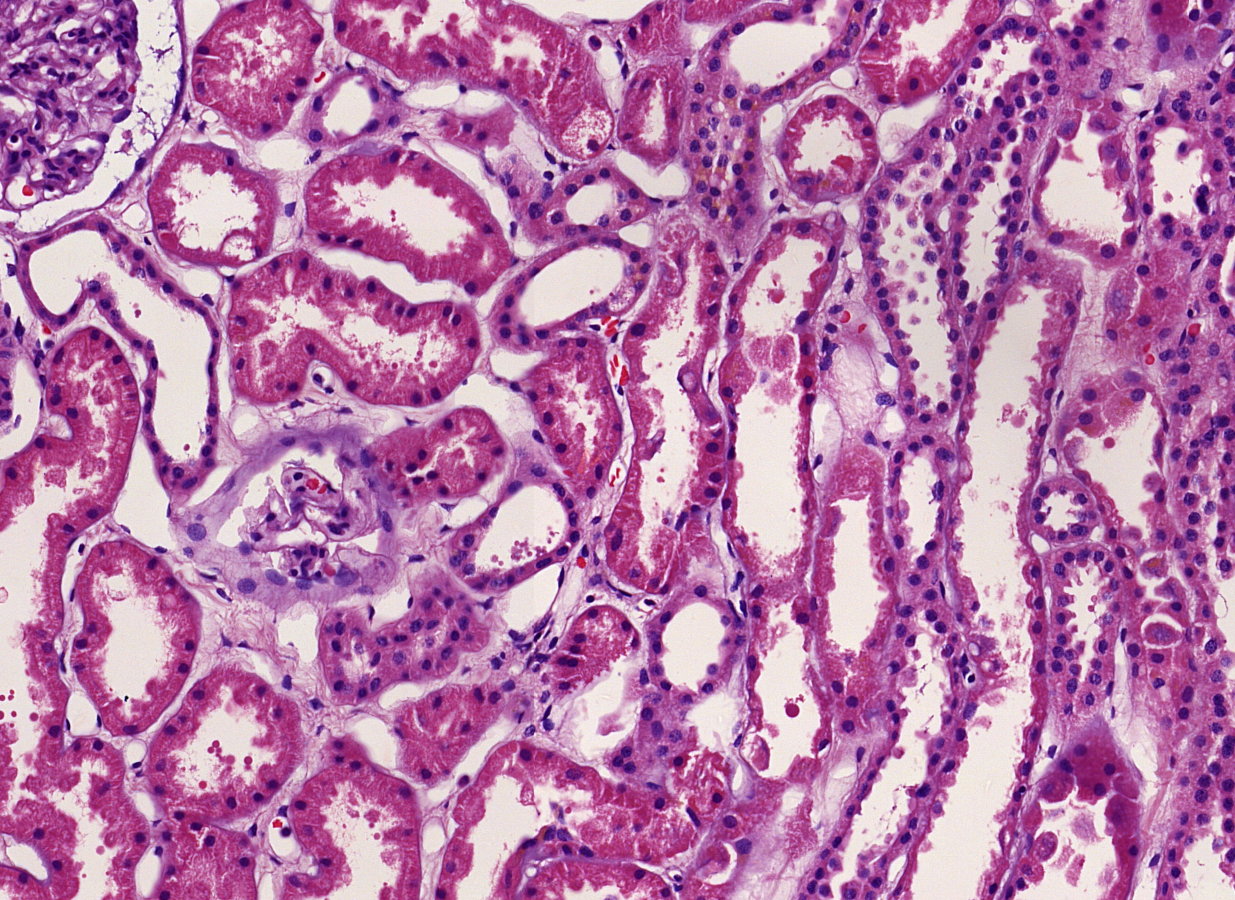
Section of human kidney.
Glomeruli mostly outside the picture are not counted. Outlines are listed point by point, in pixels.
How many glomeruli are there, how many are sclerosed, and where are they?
One non-sclerosed glomerulus.
Non-sclerosed:
- (183, 0) (0, 0) (0, 232) (66, 236) (178, 163) (198, 32) (cut by the edge)